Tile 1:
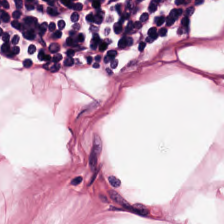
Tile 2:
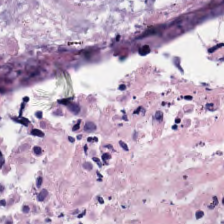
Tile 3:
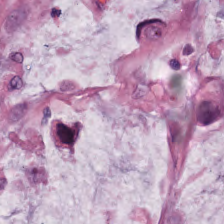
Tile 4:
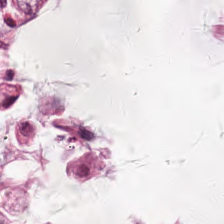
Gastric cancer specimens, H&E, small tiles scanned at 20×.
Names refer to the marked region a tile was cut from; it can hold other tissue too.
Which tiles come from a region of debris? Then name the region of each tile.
Tile 2.
Tile 1: adipose tissue.
Tile 2: debris.
Tile 3: mucin.
Tile 4: mucin.